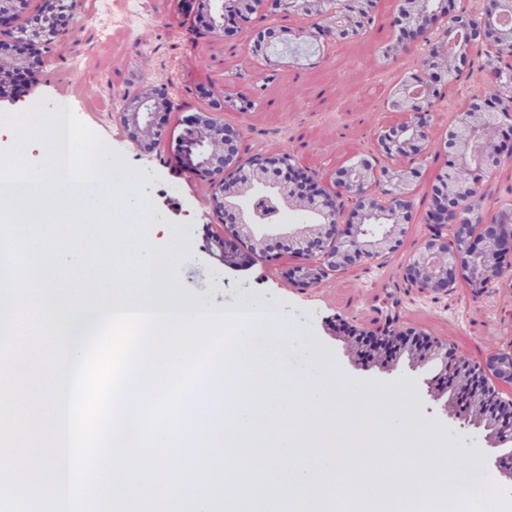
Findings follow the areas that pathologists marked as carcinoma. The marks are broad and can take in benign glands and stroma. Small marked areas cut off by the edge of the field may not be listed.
H&E section of a prostate core biopsy.
Adenocarcinoma of the prostate, Gleason pattern 3 in about 60% of the tissue.